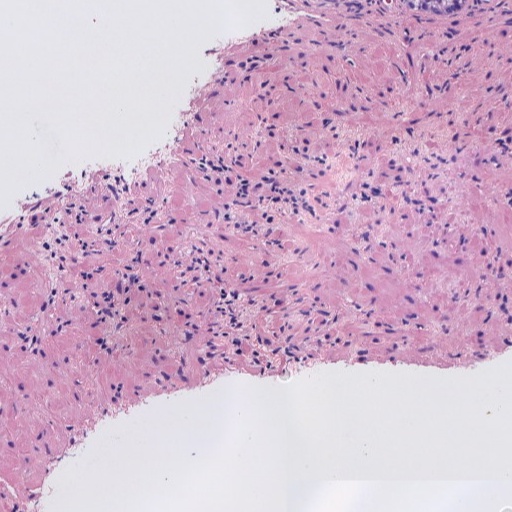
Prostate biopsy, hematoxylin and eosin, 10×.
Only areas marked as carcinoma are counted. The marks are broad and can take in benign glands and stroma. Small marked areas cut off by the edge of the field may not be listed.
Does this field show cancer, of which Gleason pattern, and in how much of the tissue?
No carcinoma. Benign prostate.